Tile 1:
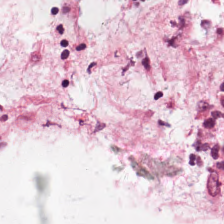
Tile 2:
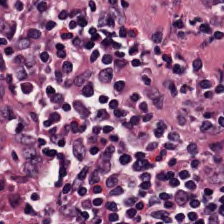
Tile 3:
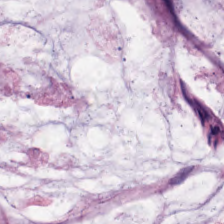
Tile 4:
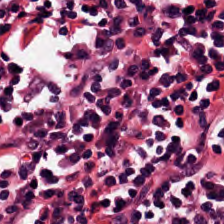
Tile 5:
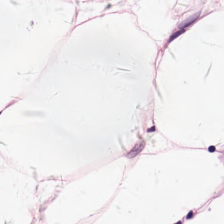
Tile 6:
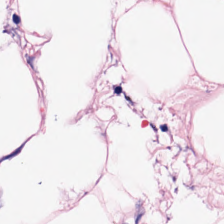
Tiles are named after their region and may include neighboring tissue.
H&E tiles of stomach tissue.
Tile 1: mucin.
Tile 2: lymphocyte aggregate.
Tile 3: mucin.
Tile 4: lymphocyte aggregate.
Tile 5: adipose tissue.
Tile 6: adipose tissue.